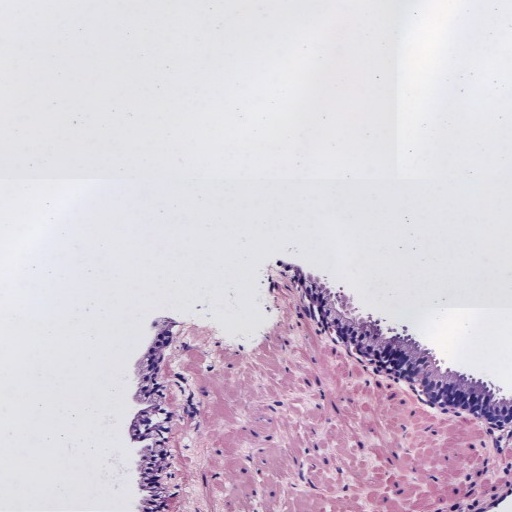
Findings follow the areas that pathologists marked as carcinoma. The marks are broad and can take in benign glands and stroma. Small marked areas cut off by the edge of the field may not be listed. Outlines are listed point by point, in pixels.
Prostate biopsy, hematoxylin and eosin, 10×.
No carcinoma. Benign prostate.